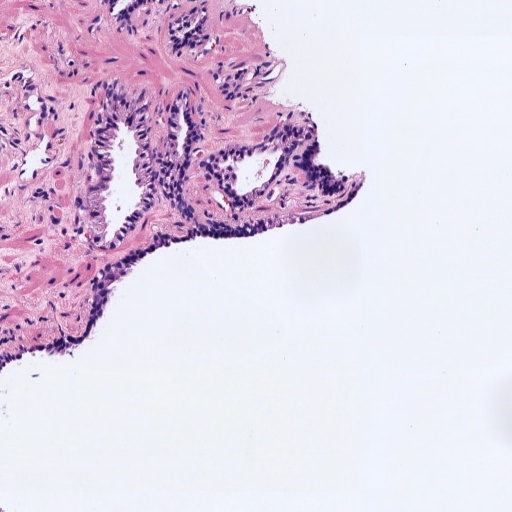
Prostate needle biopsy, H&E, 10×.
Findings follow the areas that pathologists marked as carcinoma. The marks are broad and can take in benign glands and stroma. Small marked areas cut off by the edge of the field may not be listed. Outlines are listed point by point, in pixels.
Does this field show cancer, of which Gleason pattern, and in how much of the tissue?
No carcinoma. Benign prostate.